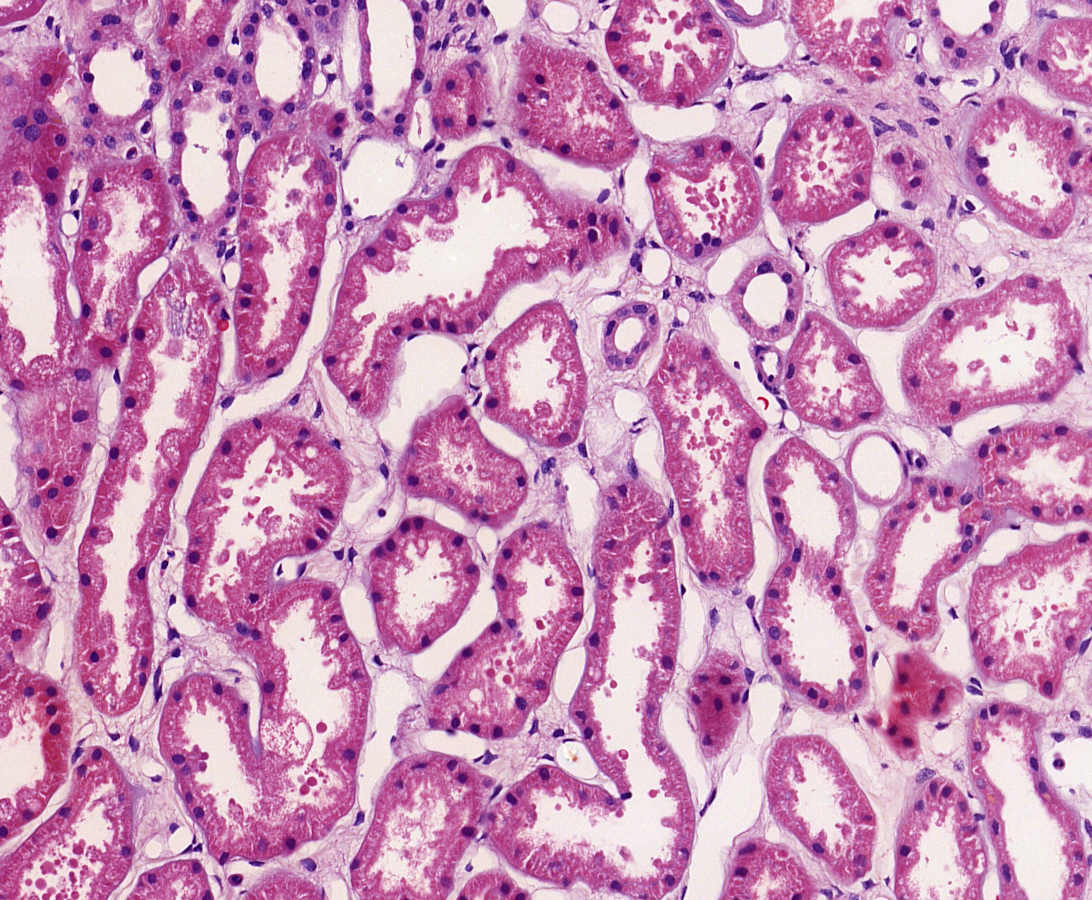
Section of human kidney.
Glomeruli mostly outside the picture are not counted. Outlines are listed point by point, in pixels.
This field holds no glomerulus.